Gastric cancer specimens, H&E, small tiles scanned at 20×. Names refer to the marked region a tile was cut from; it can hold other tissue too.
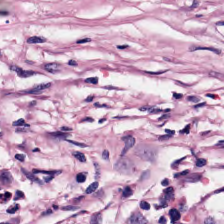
Tissue class: stroma.